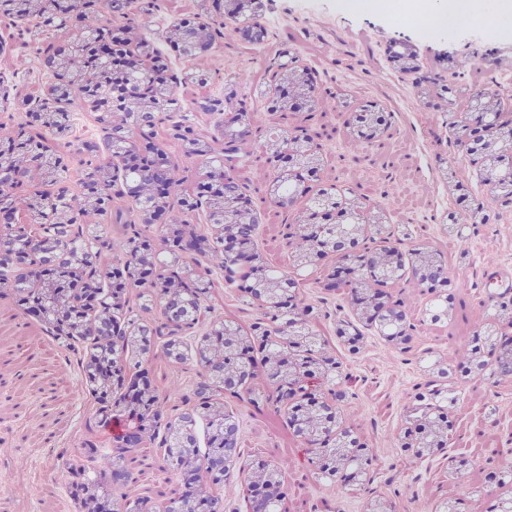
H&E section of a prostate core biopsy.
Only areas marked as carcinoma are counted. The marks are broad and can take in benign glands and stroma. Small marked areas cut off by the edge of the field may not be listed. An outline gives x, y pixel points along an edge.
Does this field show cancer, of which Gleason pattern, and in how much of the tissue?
Yes: adenocarcinoma, Gleason pattern 4.
Pattern 4 in nearly all of the tissue.
No cribriform glands.
Pattern 4:
(0, 0) (0, 307) (87, 407) (49, 449) (51, 507) (511, 511) (511, 59) (251, 0)